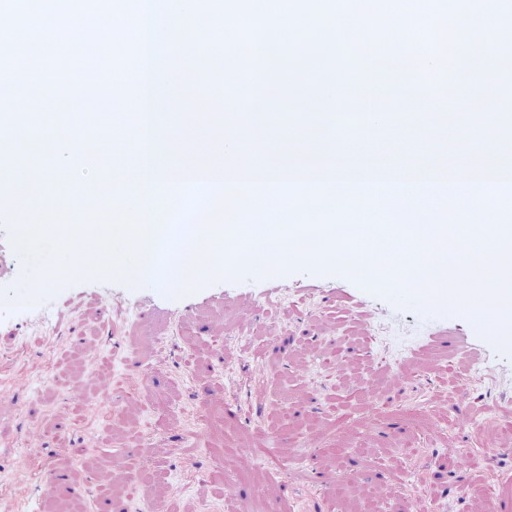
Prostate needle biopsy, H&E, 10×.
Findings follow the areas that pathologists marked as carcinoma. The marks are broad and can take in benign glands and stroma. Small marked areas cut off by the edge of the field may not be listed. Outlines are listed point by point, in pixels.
No carcinoma. Benign prostate.